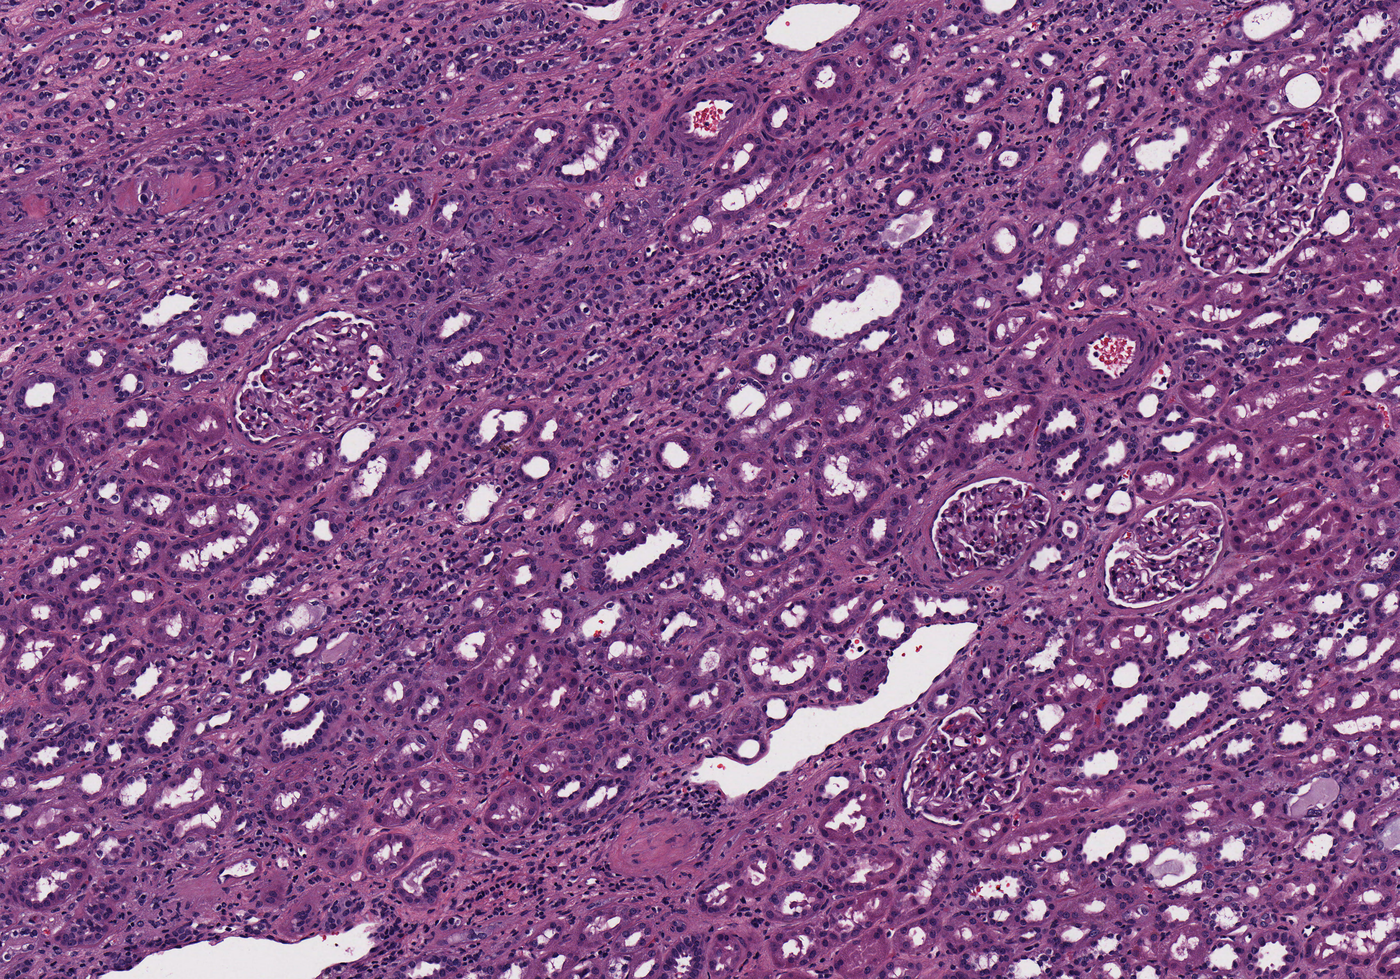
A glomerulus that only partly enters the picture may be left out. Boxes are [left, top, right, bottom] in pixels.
Renal histology, H&E.
Normal glomerulus: [229, 305, 405, 453]
Normal glomerulus: [900, 704, 1012, 835]
Normal glomerulus: [926, 473, 1057, 582]
Normal glomerulus: [1096, 492, 1231, 613]
Normal glomerulus: [1175, 106, 1347, 284]
5 glomeruli, none sclerosed.